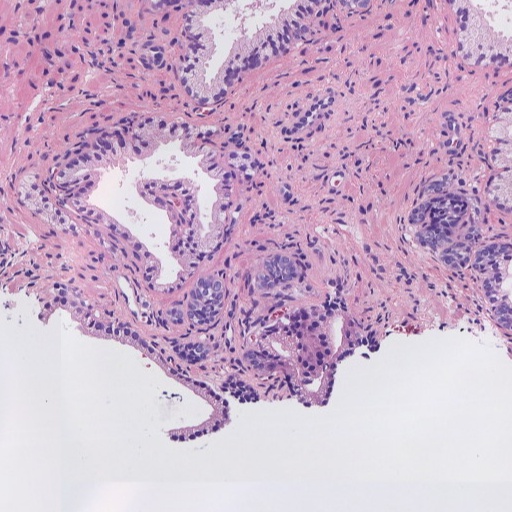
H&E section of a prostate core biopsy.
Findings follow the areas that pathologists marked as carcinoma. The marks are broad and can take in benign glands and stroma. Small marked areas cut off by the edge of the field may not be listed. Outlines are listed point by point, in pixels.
No carcinoma. Benign prostate.